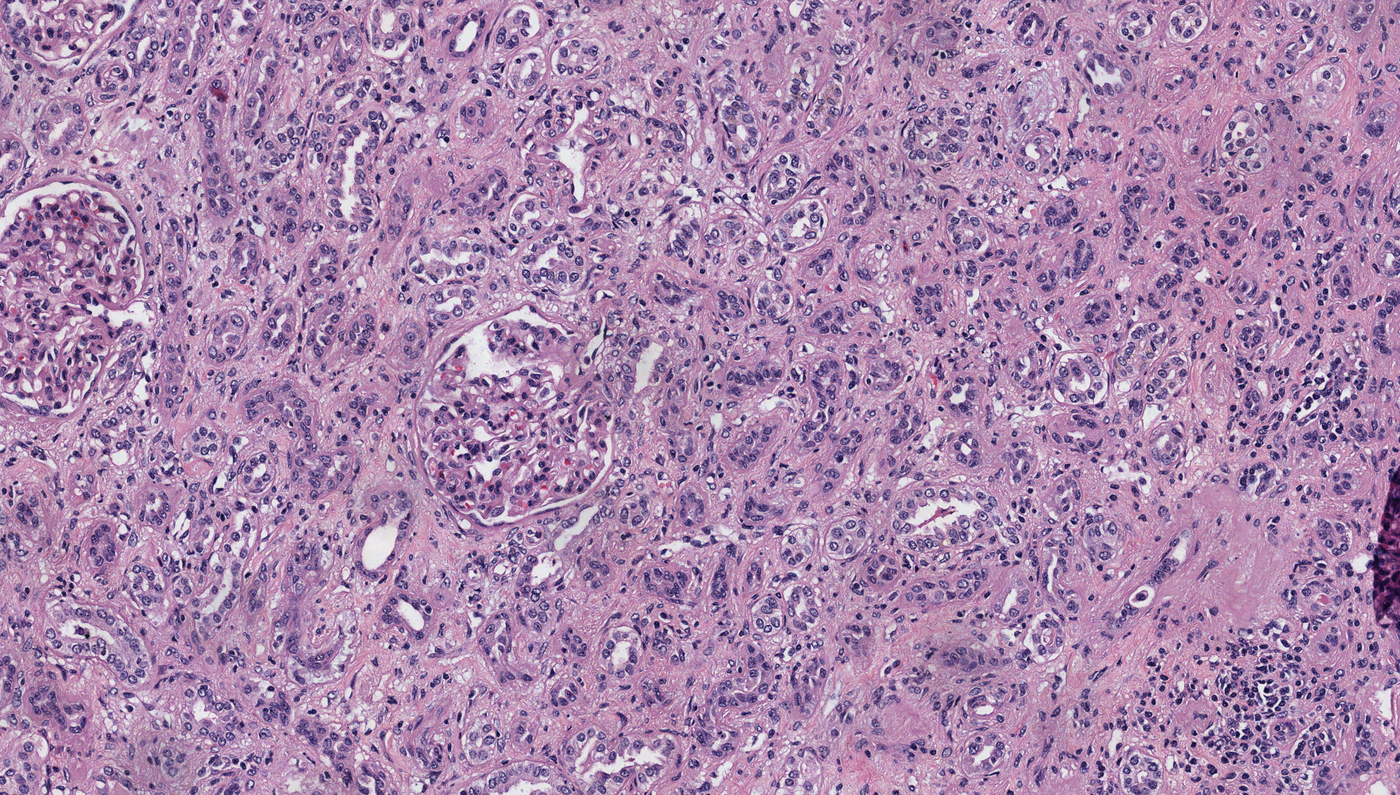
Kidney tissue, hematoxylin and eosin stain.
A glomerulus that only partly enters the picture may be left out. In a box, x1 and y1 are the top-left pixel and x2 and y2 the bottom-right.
Normal glomerulus: x1=0 y1=167 x2=166 y2=419 (cut by the edge)
Normal glomerulus: x1=413 y1=297 x2=625 y2=531
2 glomeruli, none sclerosed.